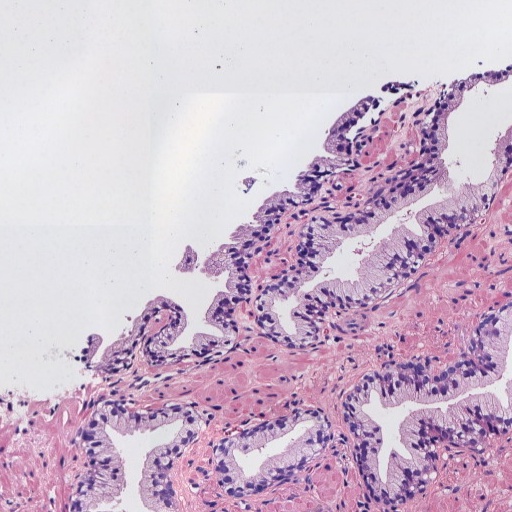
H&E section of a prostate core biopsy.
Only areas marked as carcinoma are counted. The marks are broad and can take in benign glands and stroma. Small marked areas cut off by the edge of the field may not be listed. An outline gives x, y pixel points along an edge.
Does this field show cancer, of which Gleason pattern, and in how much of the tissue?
No carcinoma. Benign prostate.